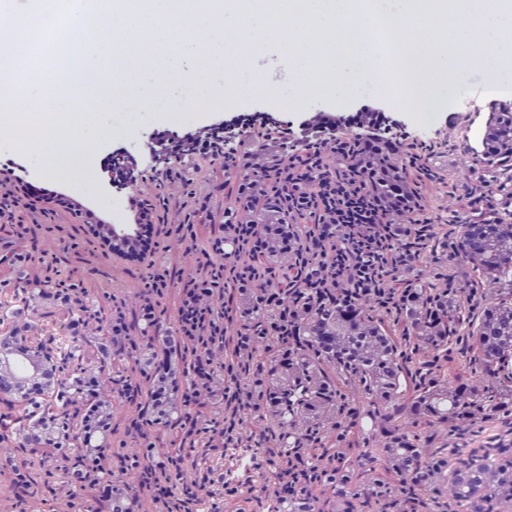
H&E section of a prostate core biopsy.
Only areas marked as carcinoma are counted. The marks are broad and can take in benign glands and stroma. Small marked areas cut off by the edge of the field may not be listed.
Diagnosis: prostatic adenocarcinoma
Gleason pattern 4: about 90% of the tissue
No cribriform glands.